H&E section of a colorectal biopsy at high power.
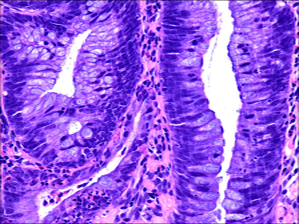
This is low-grade intraepithelial neoplasia.